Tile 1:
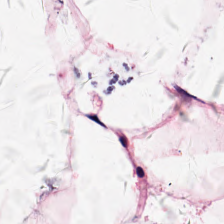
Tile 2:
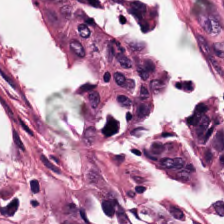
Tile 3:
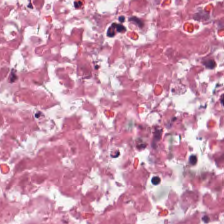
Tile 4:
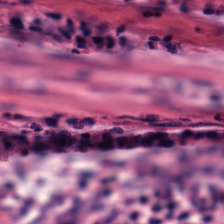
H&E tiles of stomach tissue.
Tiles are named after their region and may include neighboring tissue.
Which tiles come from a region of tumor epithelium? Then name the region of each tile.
Tile 2.
Tile 1: adipose tissue.
Tile 2: tumor epithelium.
Tile 3: debris.
Tile 4: stroma.